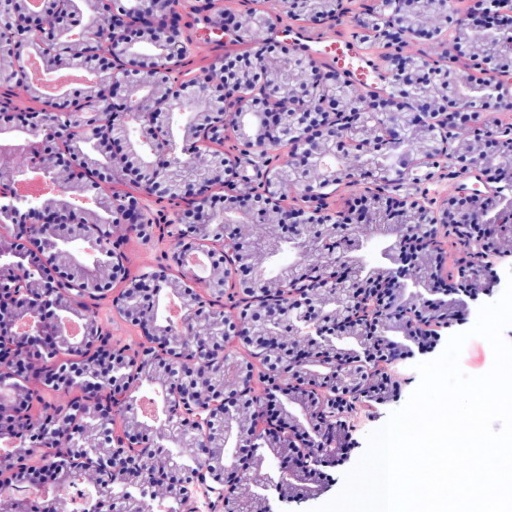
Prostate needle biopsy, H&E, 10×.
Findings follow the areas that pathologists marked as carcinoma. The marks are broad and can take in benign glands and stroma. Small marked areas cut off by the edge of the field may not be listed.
Adenocarcinoma, Gleason pattern 4 in nearly all of the tissue.